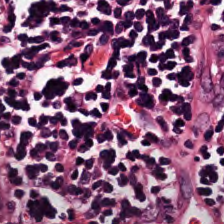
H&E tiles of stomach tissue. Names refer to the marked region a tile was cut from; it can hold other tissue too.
Lymphocyte aggregate.
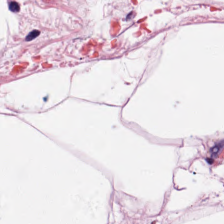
Adipose tissue.
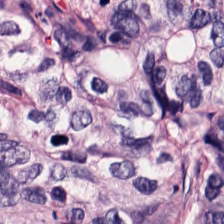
Tumor epithelium.
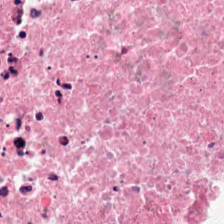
Debris.